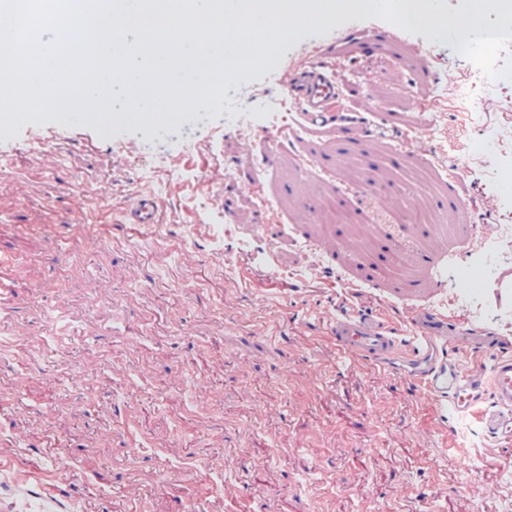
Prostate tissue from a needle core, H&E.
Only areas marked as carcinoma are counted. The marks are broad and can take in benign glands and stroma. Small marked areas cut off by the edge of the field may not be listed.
No carcinoma. Benign prostate.